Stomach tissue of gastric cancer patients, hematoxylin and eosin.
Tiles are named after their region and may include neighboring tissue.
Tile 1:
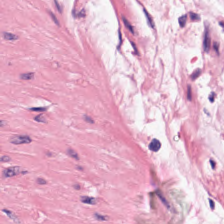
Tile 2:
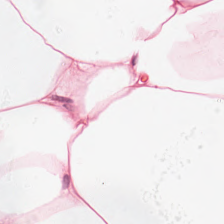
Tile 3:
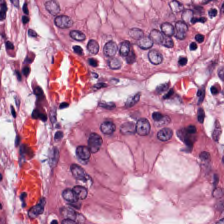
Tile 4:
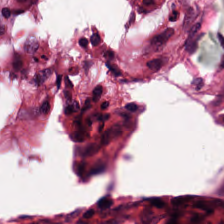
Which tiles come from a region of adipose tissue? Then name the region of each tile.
Tile 2.
Tile 1: smooth muscle.
Tile 2: adipose tissue.
Tile 3: normal gastric mucosa.
Tile 4: tumor epithelium.